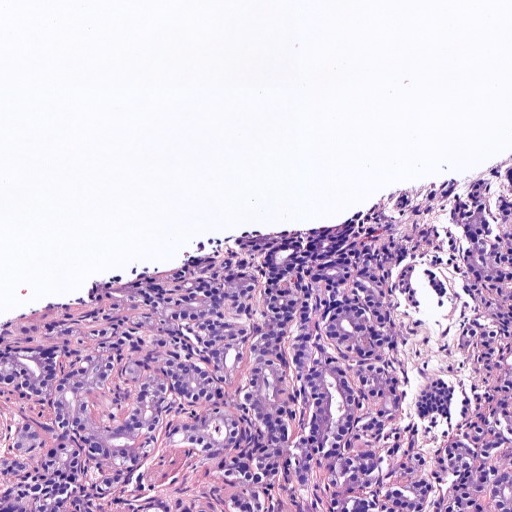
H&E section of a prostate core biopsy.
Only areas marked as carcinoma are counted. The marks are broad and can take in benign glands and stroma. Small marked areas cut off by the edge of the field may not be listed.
Diagnosis: adenocarcinoma of the prostate
Gleason pattern 4: about 75% of the tissue